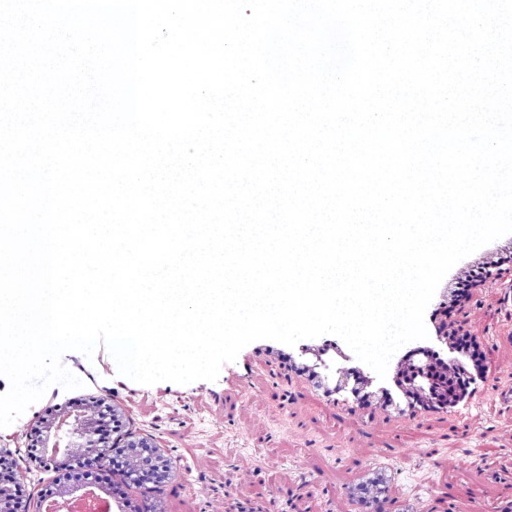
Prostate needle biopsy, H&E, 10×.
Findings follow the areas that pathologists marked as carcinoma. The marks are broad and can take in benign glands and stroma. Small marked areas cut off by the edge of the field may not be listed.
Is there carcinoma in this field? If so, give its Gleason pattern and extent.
Yes: adenocarcinoma of the prostate, Gleason pattern 4.
Pattern 4 in about 5% of the tissue.